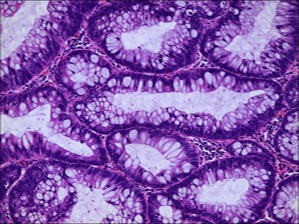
H&E section of a colorectal biopsy at high power.
Diagnosis: low-grade intraepithelial neoplasia.